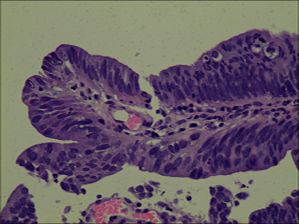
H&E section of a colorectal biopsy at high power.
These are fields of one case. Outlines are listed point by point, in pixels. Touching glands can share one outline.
Epithelium in the picture above:
24,186 19,185 11,194 7,203 0,211 0,223 36,223 34,207
23,88 23,101 33,126 48,137 74,141 33,145 16,162 46,180 59,182 70,192 83,193 82,184 114,173 125,163 162,175 200,178 267,168 290,150 298,168 298,123 284,120 276,123 266,115 226,130 194,133 164,145 147,145 107,134 89,119 68,110 54,97 68,81 84,77 106,86 117,85 129,95 146,93 138,85 137,74 126,65 76,46 62,44 46,55 42,64 44,74 31,76
298,34 247,31 221,42 191,65 151,75 150,84 169,103 231,100 266,91 298,98
211,187 210,192 212,198 209,211 210,222 231,223 231,221 228,220 226,216 234,201 232,195 229,191 222,187 217,189
298,190 294,190 281,205 272,203 266,208 254,211 250,215 249,223 298,223
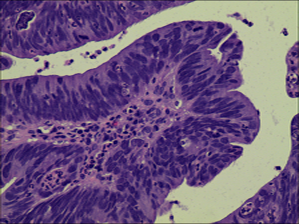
Epithelium in the picture above:
0,51 33,57 68,50 192,0 0,0
228,25 171,23 84,73 0,80 0,117 19,125 51,118 91,122 144,92 165,65 182,85 185,107 159,139 119,142 106,162 109,184 80,177 86,156 76,145 36,140 0,155 0,187 15,178 0,194 0,223 153,223 168,192 184,179 202,186 236,159 258,130 258,111 236,90 241,42 233,34 220,60 210,53 231,31
298,114 291,121 292,147 285,167 252,197 215,223 298,223
298,42 293,45 286,57 288,71 286,75 286,89 291,97 298,96
The findings are those of high-grade intraepithelial neoplasia.